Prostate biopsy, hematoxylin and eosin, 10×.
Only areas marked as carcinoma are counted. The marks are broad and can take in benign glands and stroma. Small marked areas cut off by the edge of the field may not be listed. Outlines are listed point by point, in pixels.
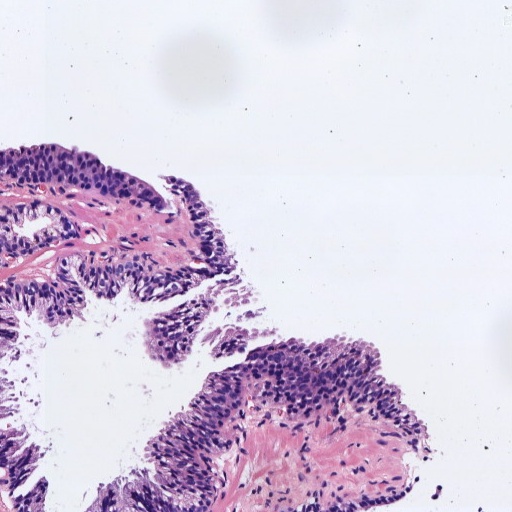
No carcinoma. Benign prostate.